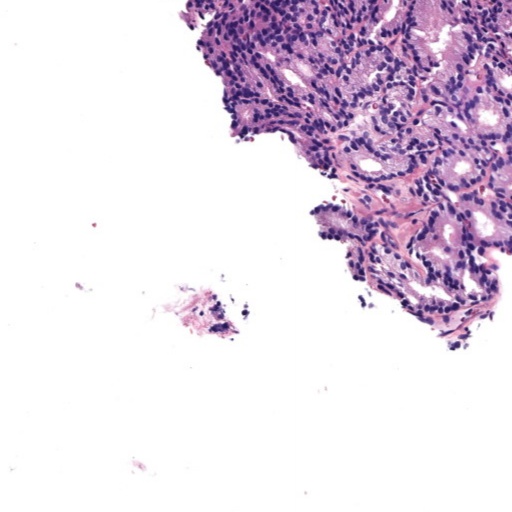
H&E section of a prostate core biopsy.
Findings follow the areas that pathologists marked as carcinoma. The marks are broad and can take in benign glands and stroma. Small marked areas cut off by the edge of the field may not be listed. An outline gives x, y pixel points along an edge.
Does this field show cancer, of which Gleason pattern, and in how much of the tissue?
Yes: adenocarcinoma of the prostate, Gleason pattern 4.
Pattern 4 in about 80% of the tissue.
Pattern 4:
220,0 205,57 244,121 295,126 323,175 418,187 416,228 370,255 376,287 419,314 494,303 483,256 511,248 511,0